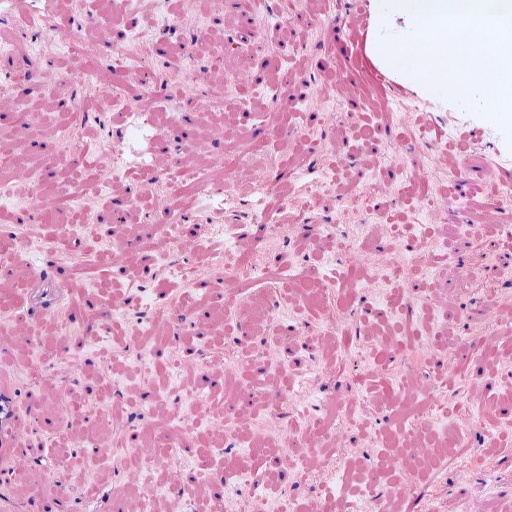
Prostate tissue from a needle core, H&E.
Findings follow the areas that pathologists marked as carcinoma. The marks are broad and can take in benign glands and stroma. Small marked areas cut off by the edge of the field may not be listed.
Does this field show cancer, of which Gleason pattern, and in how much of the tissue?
Benign prostatic tissue; no carcinoma.